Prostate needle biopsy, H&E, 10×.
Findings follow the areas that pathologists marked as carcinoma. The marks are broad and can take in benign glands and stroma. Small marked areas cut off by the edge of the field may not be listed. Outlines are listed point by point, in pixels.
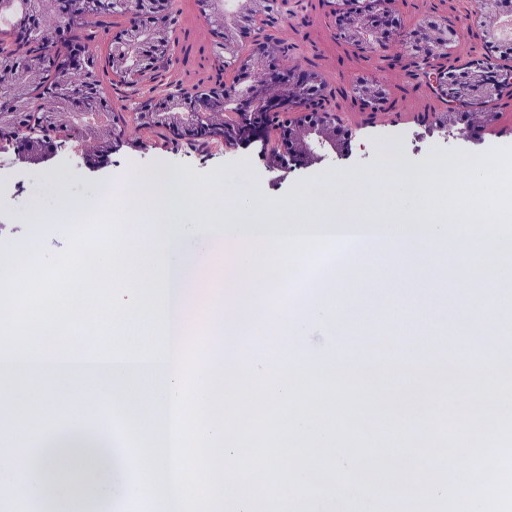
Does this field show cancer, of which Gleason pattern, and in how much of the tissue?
Yes: prostatic adenocarcinoma, Gleason pattern 4.
Pattern 4 in about 85% of the tissue.
Pattern 4:
(0, 0) (0, 153) (45, 142) (95, 159) (128, 129) (231, 137) (289, 179) (346, 154) (345, 100) (384, 114) (435, 96) (461, 122) (511, 106) (511, 0) (445, 0) (413, 22) (387, 1) (324, 0) (324, 16) (320, 0); excluding (358, 6) (359, 7) (348, 19) (336, 27) (332, 35) (332, 43) (335, 49) (349, 55) (353, 55) (357, 58) (357, 61) (374, 61) (374, 58) (378, 56) (385, 57) (386, 59) (382, 65) (370, 72) (359, 72) (346, 82) (342, 96) (338, 88) (333, 87) (329, 81) (325, 79) (315, 57) (314, 50) (312, 49) (312, 39) (317, 31) (316, 30) (320, 27) (322, 22) (324, 22) (326, 16) (341, 16)